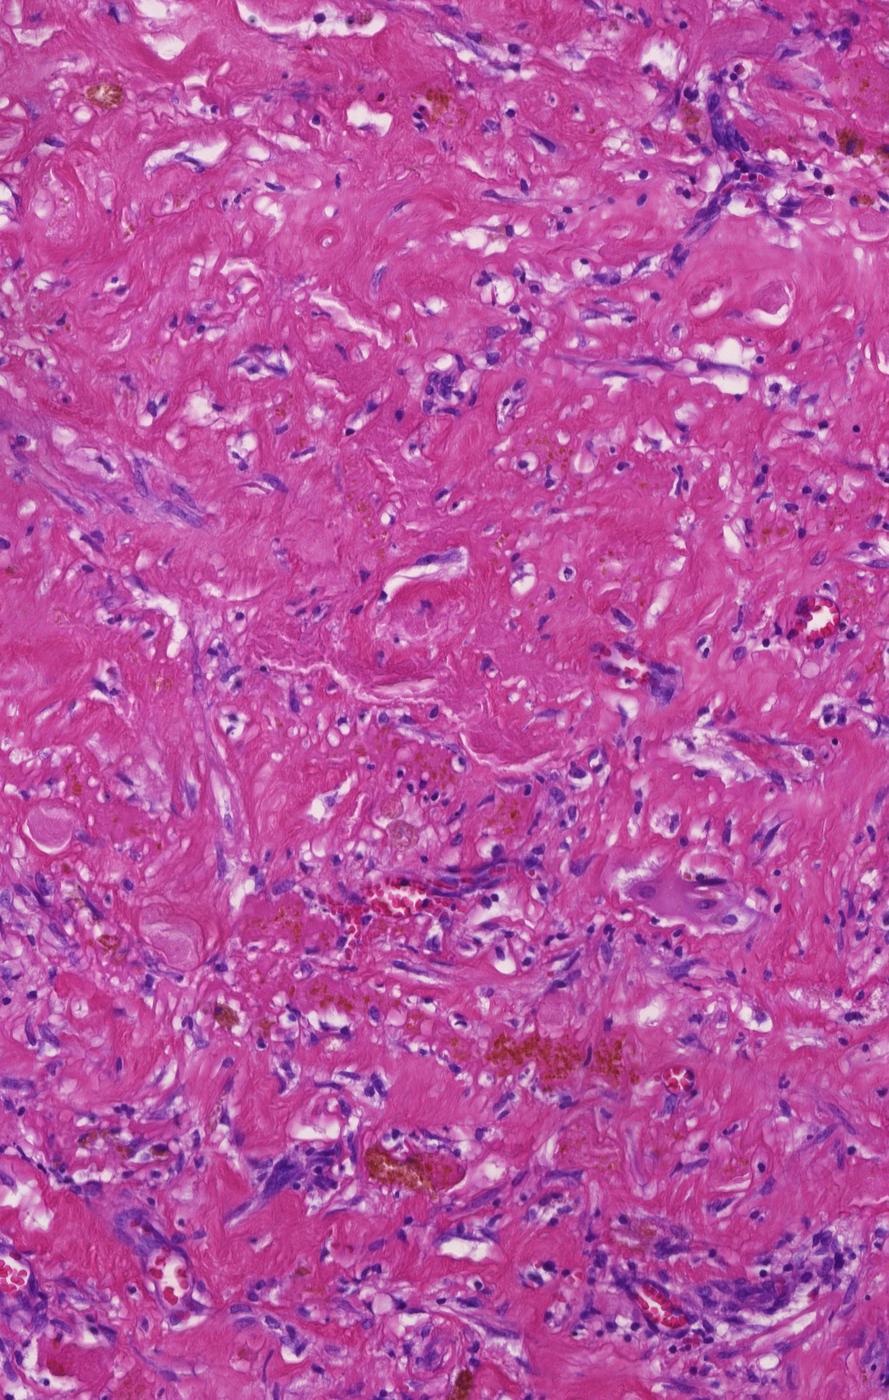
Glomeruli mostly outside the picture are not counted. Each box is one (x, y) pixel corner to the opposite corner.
Kidney tissue section.
No glomeruli in this field.